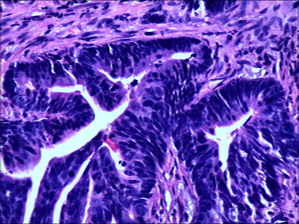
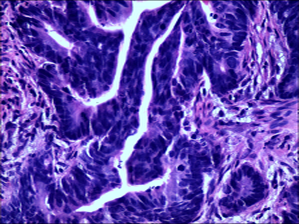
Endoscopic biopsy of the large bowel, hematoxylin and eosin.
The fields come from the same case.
The findings are those of colorectal adenocarcinoma.